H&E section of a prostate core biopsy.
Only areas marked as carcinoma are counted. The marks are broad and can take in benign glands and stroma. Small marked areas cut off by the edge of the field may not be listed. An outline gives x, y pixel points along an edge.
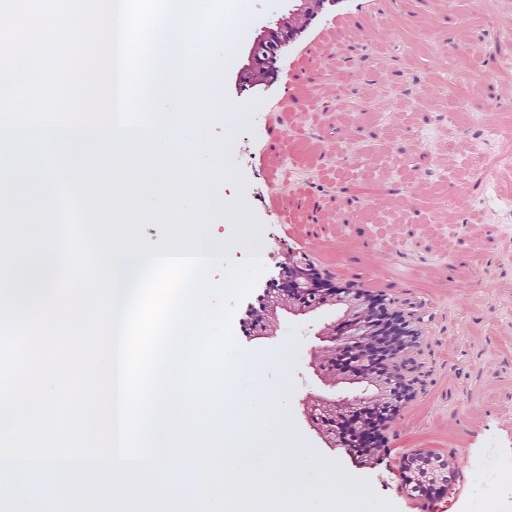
Prostatic adenocarcinoma, Gleason pattern 3 in under 5% of the tissue.
Pattern 3:
320,0 296,0 291,10 280,15 259,36 254,47 248,51 246,59 241,64 232,90 237,95 243,94 246,90 267,88 271,85 279,68 280,49 301,35 307,23 317,14